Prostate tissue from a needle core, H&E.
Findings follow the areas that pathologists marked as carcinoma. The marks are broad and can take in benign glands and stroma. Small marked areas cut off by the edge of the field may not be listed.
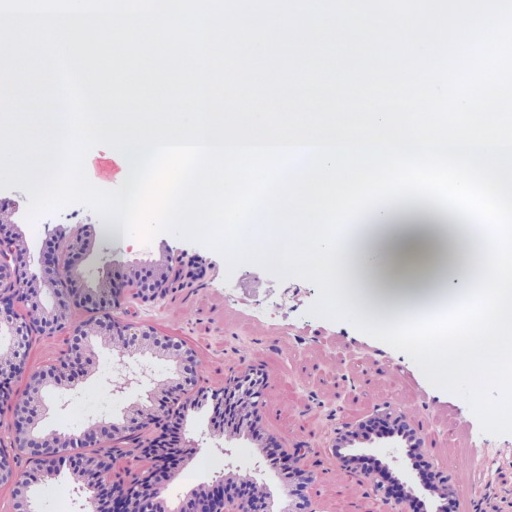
Benign prostatic tissue; no carcinoma.